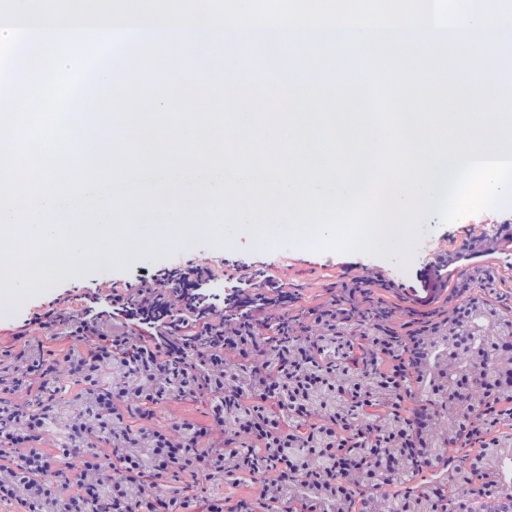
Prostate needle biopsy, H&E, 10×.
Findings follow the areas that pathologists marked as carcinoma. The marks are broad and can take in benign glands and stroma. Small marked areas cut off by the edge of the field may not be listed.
Prostatic adenocarcinoma, Gleason pattern 4 in nearly all of the tissue.
No cribriform glands.